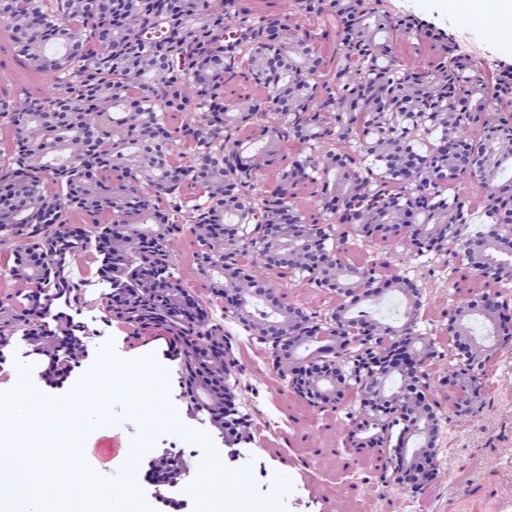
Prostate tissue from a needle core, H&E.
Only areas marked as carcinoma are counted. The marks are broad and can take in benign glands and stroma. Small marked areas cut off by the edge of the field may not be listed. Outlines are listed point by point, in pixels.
Diagnosis: adenocarcinoma of the prostate
Gleason pattern 4: nearly all of the tissue
No cribriform glands.
Pattern 4:
0,0 0,376 18,347 69,380 118,332 174,364 190,422 299,482 475,490 511,378 511,226 399,0